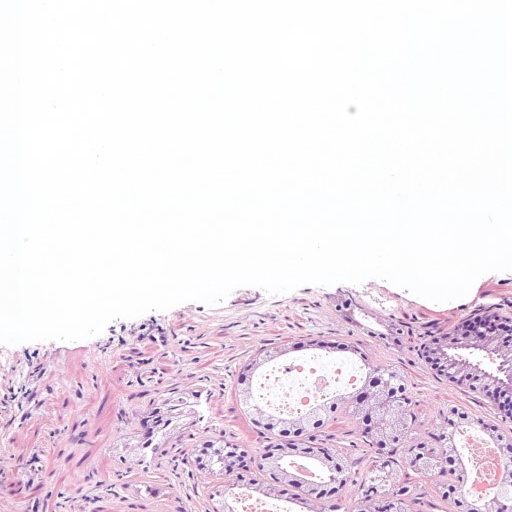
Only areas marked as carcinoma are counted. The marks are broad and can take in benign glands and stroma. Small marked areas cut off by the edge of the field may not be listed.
Prostate biopsy, hematoxylin and eosin, 10×.
Prostatic adenocarcinoma, Gleason pattern 3 in about 60% of the tissue.